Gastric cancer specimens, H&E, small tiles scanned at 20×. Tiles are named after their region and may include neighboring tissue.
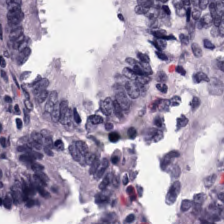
Tumor epithelium.
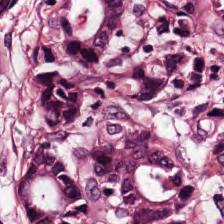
Tumor epithelium.